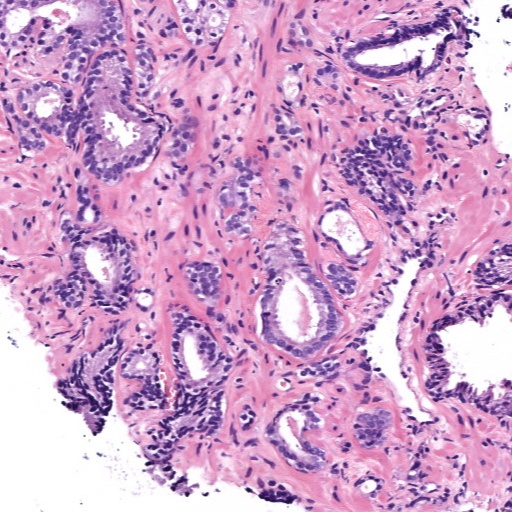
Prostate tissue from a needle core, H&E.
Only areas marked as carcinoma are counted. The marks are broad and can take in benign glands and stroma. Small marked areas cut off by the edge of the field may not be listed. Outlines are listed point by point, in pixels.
Prostatic adenocarcinoma, Gleason pattern 3 in about 25% of the tissue.
Pattern 3:
(0, 0) (0, 75) (19, 109) (102, 181) (148, 168) (173, 120) (136, 100) (121, 5)
(77, 182) (75, 216) (71, 216) (68, 208) (62, 209) (58, 216) (68, 239) (71, 266) (67, 277) (56, 274) (50, 283) (59, 307) (67, 313) (77, 312) (87, 299) (104, 316) (128, 311) (139, 335) (119, 368) (120, 379) (124, 381) (166, 377) (192, 389) (197, 396) (226, 383) (234, 374) (237, 362) (222, 347) (207, 319) (180, 300) (164, 300) (158, 304) (155, 289) (150, 284) (138, 283) (142, 264) (132, 241) (119, 225) (100, 223) (101, 210) (93, 201) (90, 187) (85, 182)
(167, 0) (180, 31) (192, 44) (198, 46) (208, 45) (223, 35) (231, 24) (238, 0)
(337, 199) (304, 218) (272, 221) (276, 225) (262, 248) (262, 269) (268, 280) (260, 302) (261, 337) (292, 352) (298, 359) (297, 367) (322, 351) (343, 322) (340, 295) (320, 275) (318, 260) (327, 257) (346, 266) (363, 267) (373, 253) (362, 222) (346, 202)
(293, 384) (292, 399) (272, 415) (263, 431) (263, 439) (277, 452) (288, 468) (303, 475) (320, 474) (328, 468) (332, 460) (327, 452) (313, 446) (305, 436) (307, 432) (321, 432) (325, 428) (326, 420) (322, 414) (317, 413) (316, 407) (323, 403) (327, 396) (322, 391) (303, 394)